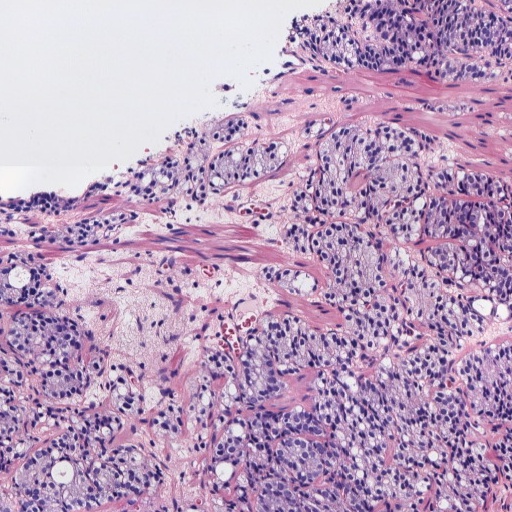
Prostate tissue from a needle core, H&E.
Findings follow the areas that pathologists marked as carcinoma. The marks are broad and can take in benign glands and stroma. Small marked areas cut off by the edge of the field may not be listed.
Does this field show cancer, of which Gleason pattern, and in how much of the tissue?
Yes: adenocarcinoma, Gleason pattern 4.
Pattern 4 in nearly all of the tissue.